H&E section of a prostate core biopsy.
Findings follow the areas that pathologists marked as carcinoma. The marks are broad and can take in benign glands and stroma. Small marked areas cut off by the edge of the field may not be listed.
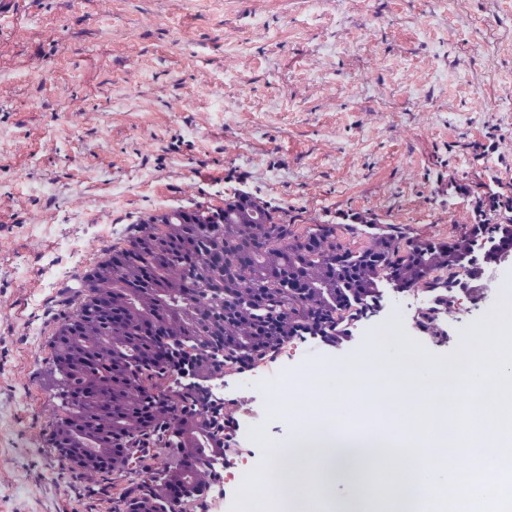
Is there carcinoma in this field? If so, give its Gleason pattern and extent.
Yes: adenocarcinoma of the prostate, Gleason pattern 4.
Pattern 4 in about 30% of the tissue.
Cribriform glands are present.